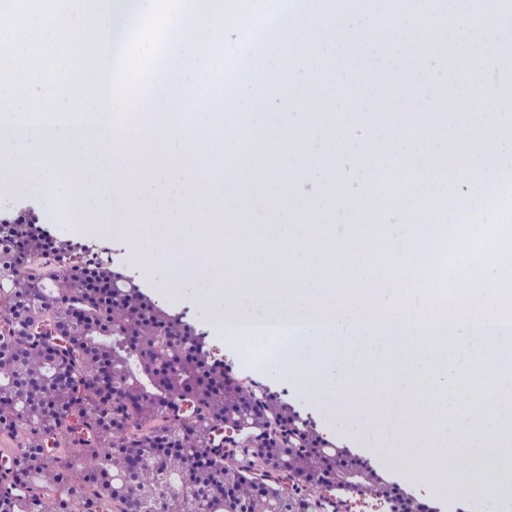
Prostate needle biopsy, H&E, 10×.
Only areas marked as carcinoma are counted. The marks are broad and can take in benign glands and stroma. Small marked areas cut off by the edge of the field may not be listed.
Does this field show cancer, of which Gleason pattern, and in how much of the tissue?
Yes: prostatic adenocarcinoma, Gleason pattern 4.
Pattern 4 in nearly all of the tissue.
No cribriform glands.